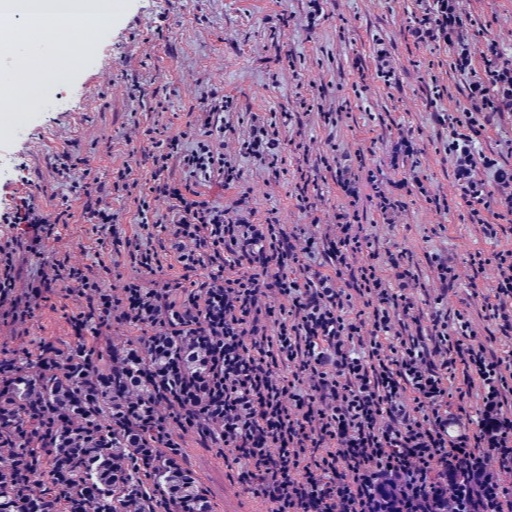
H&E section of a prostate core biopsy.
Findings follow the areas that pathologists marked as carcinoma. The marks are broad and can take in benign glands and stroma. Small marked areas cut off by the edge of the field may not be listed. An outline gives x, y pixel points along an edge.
Prostatic adenocarcinoma, Gleason pattern 5 in about 90% of the tissue.
Pattern 5:
0,253 0,511 208,511 189,482 182,417 114,291 79,268
136,0 77,88 78,237 215,306 283,511 511,511 511,0